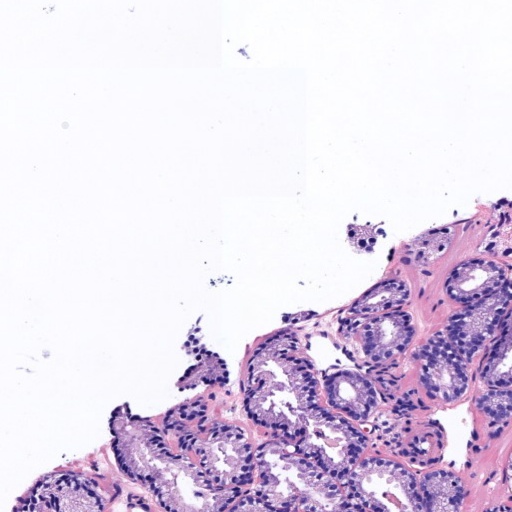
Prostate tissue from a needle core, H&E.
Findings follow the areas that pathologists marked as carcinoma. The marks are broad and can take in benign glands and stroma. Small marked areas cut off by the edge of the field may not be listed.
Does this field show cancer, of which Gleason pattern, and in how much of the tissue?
Yes: adenocarcinoma, Gleason pattern 3.
Pattern 3 in nearly all of the tissue.